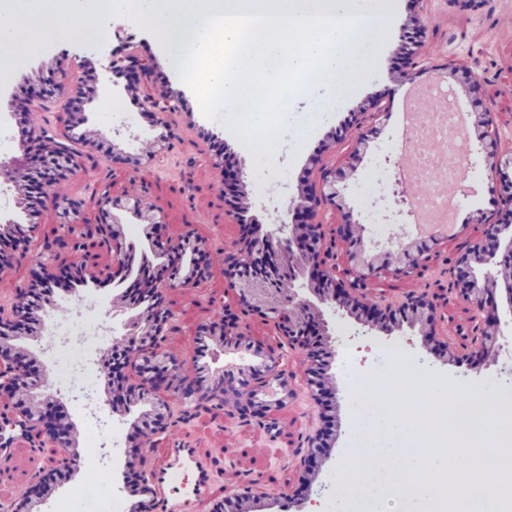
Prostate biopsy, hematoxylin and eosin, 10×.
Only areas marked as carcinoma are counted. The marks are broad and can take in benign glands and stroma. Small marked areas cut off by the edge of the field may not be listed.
Benign prostatic tissue; no carcinoma.